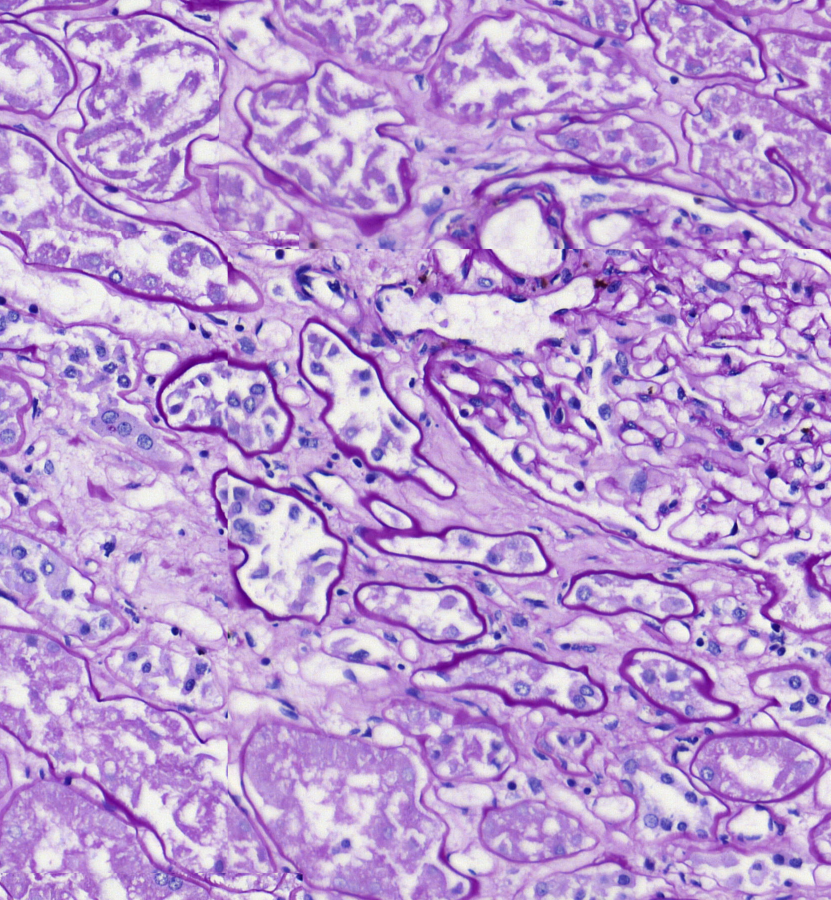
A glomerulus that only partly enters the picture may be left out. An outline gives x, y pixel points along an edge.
Kidney tissue, PAS stain.
One normal glomerulus.
Normal:
- 396,266 409,367 442,430 493,476 687,560 760,570 830,557 829,246 705,184 564,160 499,175 (cut by the edge)